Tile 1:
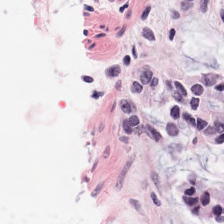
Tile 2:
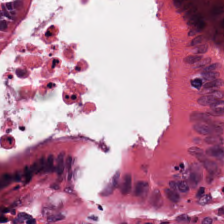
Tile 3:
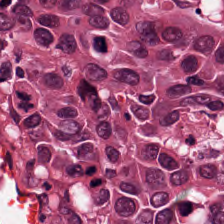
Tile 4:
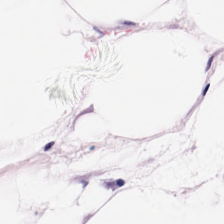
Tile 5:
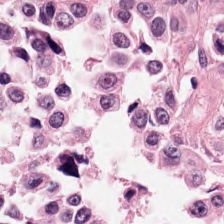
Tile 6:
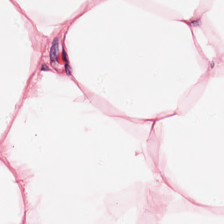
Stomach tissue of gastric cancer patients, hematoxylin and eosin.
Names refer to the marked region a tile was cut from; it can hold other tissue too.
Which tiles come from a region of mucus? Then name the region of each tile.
None of them.
Tile 1: stroma.
Tile 2: tumor epithelium.
Tile 3: tumor epithelium.
Tile 4: adipose tissue.
Tile 5: tumor epithelium.
Tile 6: adipose tissue.